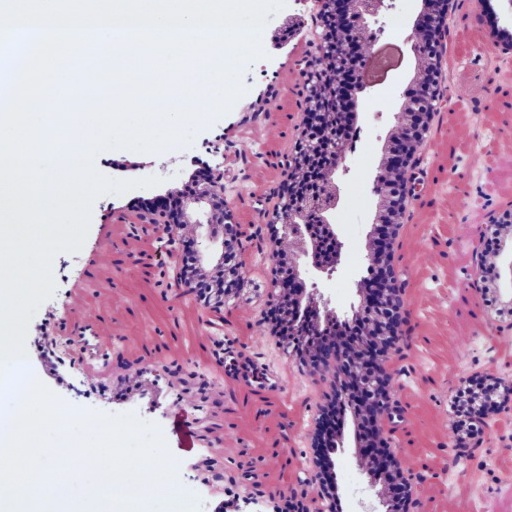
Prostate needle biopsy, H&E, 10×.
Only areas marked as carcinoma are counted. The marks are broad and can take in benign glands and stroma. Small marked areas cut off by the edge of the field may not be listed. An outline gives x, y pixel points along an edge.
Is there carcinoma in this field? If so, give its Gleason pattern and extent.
Benign prostatic tissue; no carcinoma.